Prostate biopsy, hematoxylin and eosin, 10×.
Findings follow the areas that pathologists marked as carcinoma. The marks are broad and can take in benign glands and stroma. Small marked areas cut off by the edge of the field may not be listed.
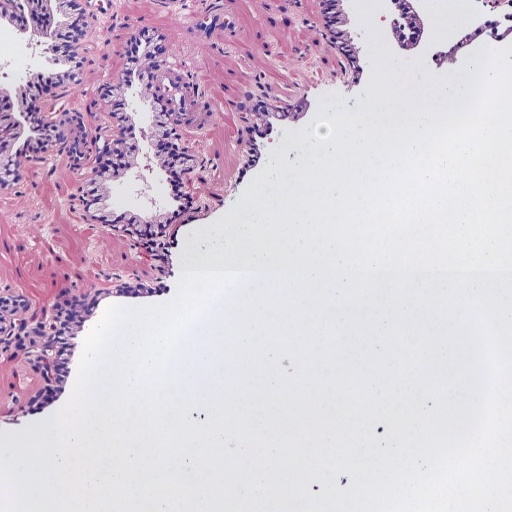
Benign prostatic tissue; no carcinoma.